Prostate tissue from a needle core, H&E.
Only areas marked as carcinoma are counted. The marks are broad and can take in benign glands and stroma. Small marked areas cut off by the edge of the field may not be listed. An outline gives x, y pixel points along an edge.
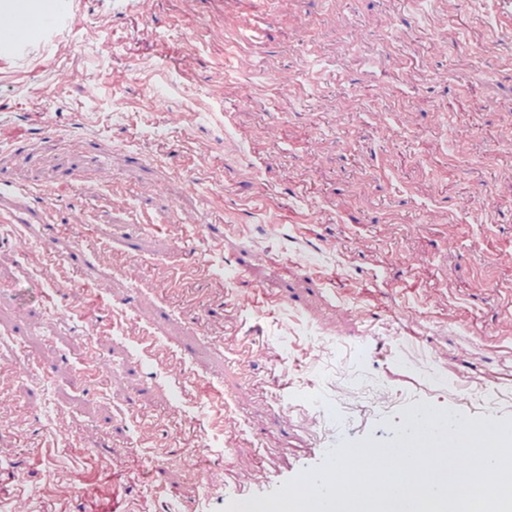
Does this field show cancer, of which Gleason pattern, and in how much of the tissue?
No carcinoma. Benign prostate.